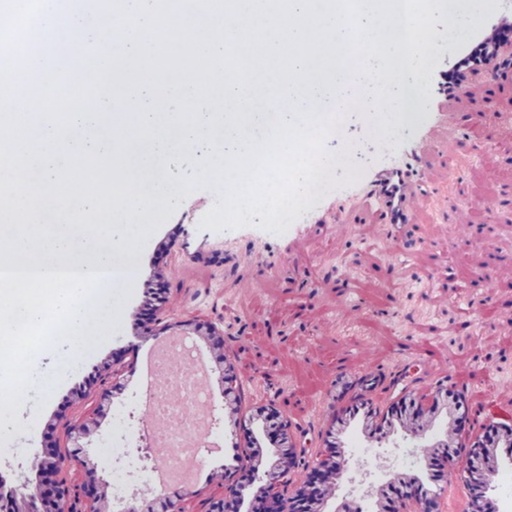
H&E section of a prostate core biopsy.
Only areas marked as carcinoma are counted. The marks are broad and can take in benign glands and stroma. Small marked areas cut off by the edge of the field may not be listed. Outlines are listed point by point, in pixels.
Benign prostatic tissue; no carcinoma.